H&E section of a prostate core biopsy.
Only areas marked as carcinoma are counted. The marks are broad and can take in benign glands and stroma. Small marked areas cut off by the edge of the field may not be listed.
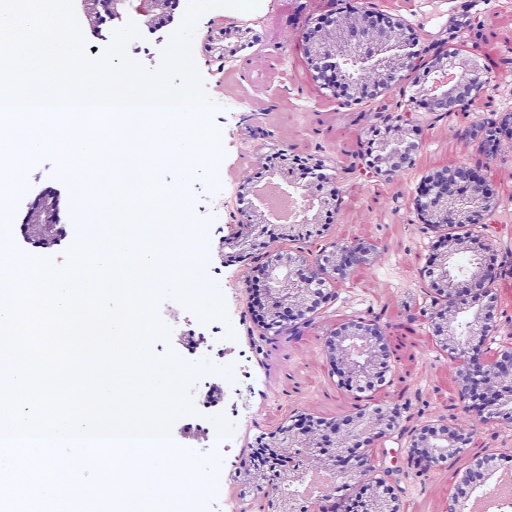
Adenocarcinoma of the prostate, Gleason pattern 3 in nearly all of the tissue.